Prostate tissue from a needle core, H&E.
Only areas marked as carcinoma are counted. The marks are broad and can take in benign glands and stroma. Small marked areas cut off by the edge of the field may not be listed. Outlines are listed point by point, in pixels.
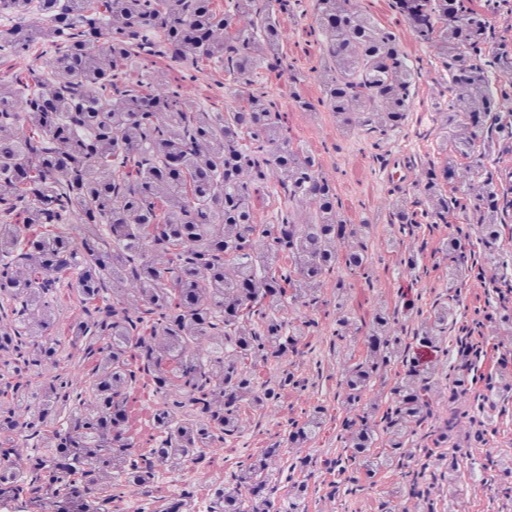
Prostatic adenocarcinoma, Gleason pattern 5 in nearly all of the tissue.
Pattern 5:
(0, 0) (0, 500) (511, 511) (511, 0)